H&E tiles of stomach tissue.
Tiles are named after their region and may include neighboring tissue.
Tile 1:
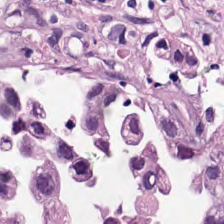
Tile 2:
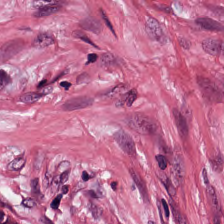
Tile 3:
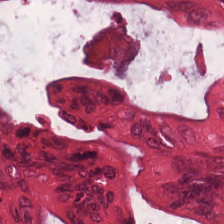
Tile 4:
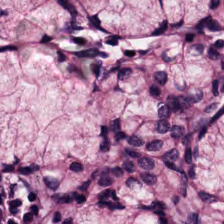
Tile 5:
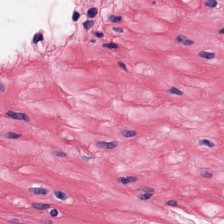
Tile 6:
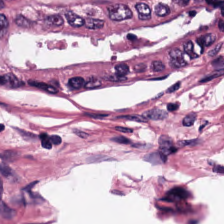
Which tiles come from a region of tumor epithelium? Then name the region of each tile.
Tiles 1, 3 and 6.
Tile 1: tumor epithelium.
Tile 2: stroma.
Tile 3: tumor epithelium.
Tile 4: normal mucosa.
Tile 5: muscle.
Tile 6: tumor epithelium.